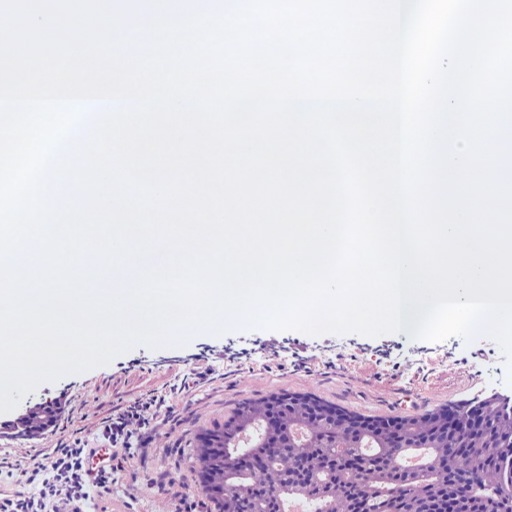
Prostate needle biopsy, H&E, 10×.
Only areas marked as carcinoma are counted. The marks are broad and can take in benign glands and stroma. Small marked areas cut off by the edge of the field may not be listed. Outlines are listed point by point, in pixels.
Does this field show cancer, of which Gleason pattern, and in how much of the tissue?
Yes: adenocarcinoma, Gleason pattern 4.
Pattern 4 in about 45% of the tissue.
There is a cribriform component.
Pattern 4:
194,439 215,511 511,511 511,392 423,410 241,392